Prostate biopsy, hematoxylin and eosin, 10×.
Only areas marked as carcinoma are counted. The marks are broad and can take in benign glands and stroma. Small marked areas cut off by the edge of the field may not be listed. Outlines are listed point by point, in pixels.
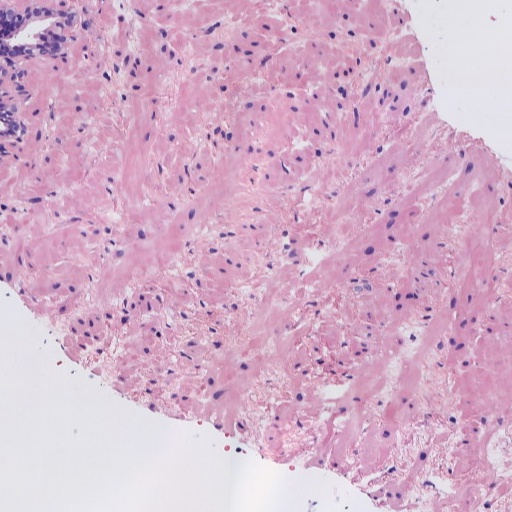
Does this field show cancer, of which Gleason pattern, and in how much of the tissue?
No carcinoma. Benign prostate.